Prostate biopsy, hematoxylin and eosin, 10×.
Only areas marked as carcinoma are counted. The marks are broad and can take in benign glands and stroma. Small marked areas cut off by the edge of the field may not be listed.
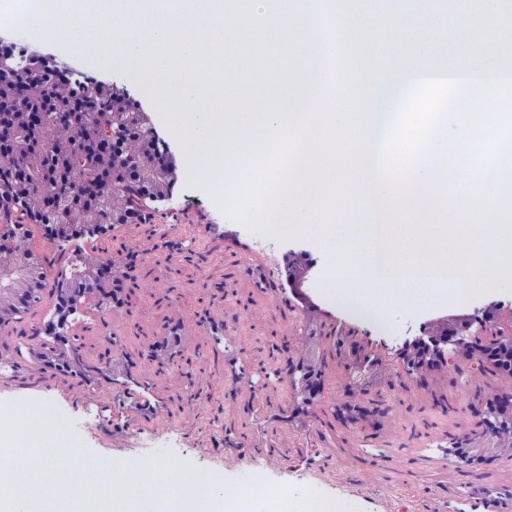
Prostatic adenocarcinoma, Gleason pattern 4 in about 25% and pattern 5 in about 25% of the tissue.
Cribriform glands are present.